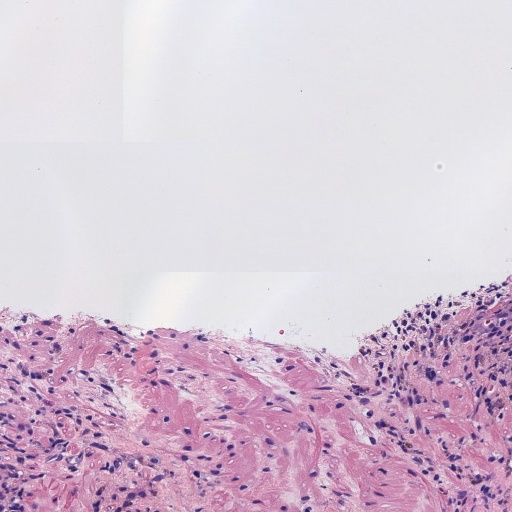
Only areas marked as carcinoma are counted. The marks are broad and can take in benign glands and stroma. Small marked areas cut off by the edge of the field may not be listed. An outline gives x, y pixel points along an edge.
Prostate biopsy, hematoxylin and eosin, 10×.
Benign prostatic tissue; no carcinoma.